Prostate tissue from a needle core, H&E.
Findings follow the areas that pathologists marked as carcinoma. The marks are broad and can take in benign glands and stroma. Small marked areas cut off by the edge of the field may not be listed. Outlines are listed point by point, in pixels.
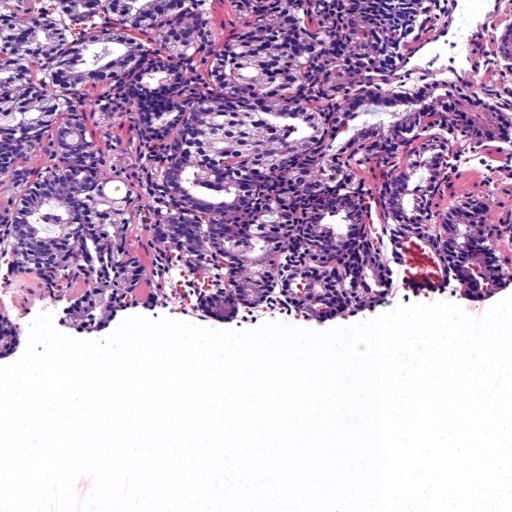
Diagnosis: adenocarcinoma of the prostate
Gleason pattern 4: about 45% of the tissue
Pattern 4:
199,0 36,0 17,19 0,13 0,177 31,156 72,190 97,183 101,154 84,99 149,55 201,51
299,6 240,25 211,47 203,89 180,117 165,161 164,210 151,237 161,253 215,280 195,307 218,325 238,327 267,313 327,323 374,310 398,292 398,277 369,237 365,201 312,189 327,124 304,102 320,43